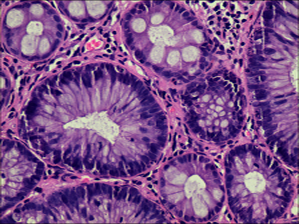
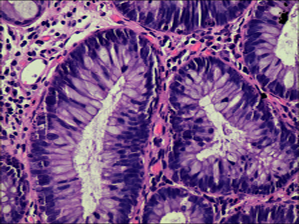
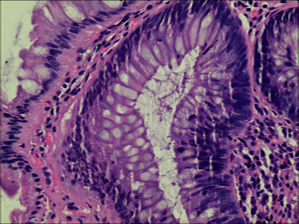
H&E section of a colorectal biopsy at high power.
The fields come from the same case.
This is low-grade intraepithelial neoplasia.